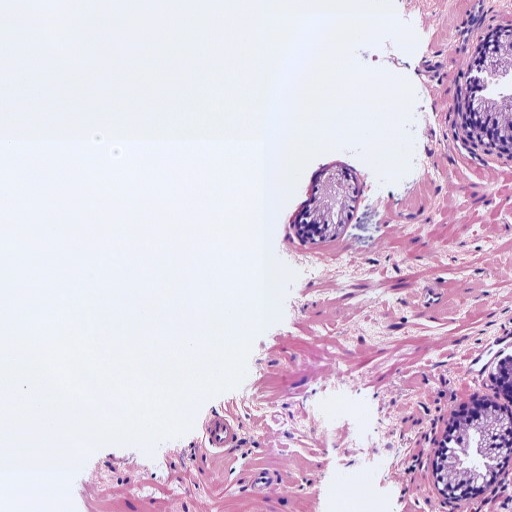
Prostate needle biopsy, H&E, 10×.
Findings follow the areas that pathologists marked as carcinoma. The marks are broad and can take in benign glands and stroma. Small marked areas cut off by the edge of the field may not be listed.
Benign prostatic tissue; no carcinoma.